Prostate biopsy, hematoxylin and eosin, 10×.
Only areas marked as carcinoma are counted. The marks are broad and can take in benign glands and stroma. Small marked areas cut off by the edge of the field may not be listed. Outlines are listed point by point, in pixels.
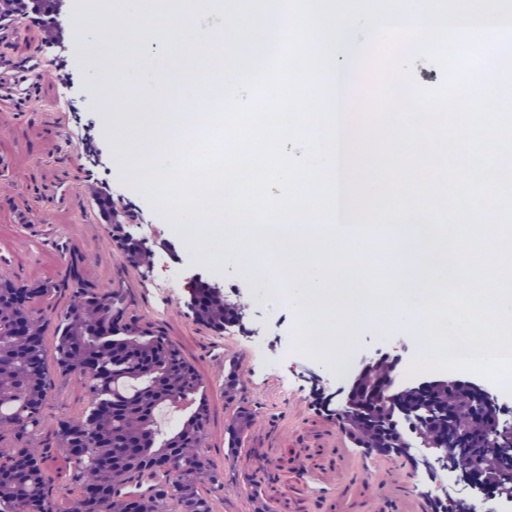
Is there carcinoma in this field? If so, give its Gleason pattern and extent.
Yes: prostatic adenocarcinoma, Gleason pattern 4.
Pattern 4 in about 35% of the tissue.
There is a cribriform component.
Pattern 4:
3,267 16,280 0,274 0,508 208,511 181,453 216,411 209,373 102,271 61,301 60,274 92,267 65,243 62,271 26,281; excluding 59,302 60,310 58,317 58,337 60,340 60,351 63,356 64,365 69,371 68,379 77,396 81,409 75,415 63,417 53,429 51,429 43,437 37,438 34,442 30,442 29,446 28,434 30,433 30,427 33,426 37,413 44,406 46,399 51,394 54,387 54,364 51,363 49,345 47,344 47,340 44,338 44,335 40,329 40,320
0,0 0,27 13,20 24,20 40,35 44,47 62,47 63,0